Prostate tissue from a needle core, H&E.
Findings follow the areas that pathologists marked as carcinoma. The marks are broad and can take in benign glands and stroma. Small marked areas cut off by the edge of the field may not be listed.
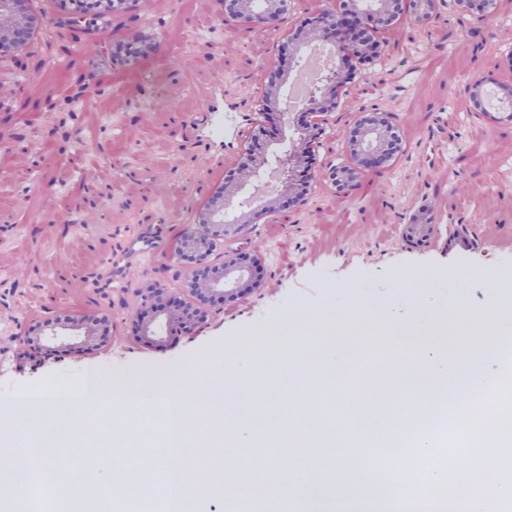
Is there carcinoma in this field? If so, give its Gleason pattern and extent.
Yes: adenocarcinoma, Gleason pattern 3.
Pattern 3 in about 40% of the tissue.